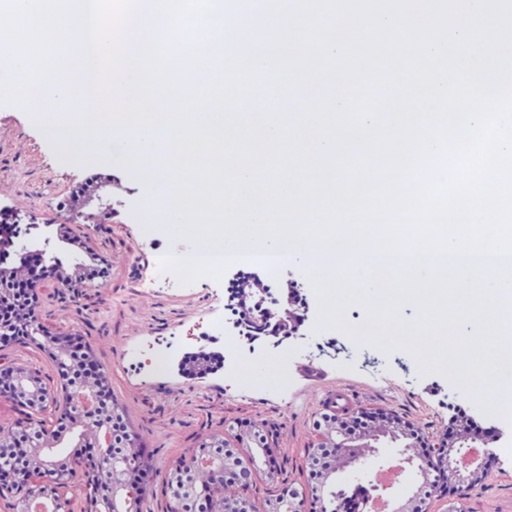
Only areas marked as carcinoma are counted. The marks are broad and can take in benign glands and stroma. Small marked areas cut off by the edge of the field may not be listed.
H&E section of a prostate core biopsy.
Adenocarcinoma of the prostate, Gleason pattern 3 in about 25% and pattern 4 in about 25% of the tissue.